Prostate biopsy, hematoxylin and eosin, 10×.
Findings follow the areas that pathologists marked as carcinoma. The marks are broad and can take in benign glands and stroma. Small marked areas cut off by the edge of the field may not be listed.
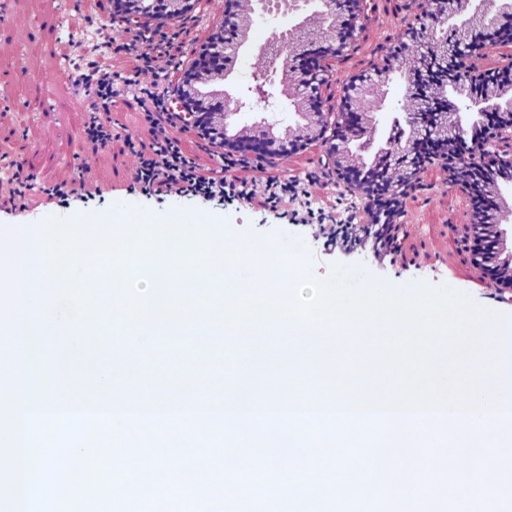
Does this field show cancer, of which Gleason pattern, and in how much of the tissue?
No carcinoma. Benign prostate.